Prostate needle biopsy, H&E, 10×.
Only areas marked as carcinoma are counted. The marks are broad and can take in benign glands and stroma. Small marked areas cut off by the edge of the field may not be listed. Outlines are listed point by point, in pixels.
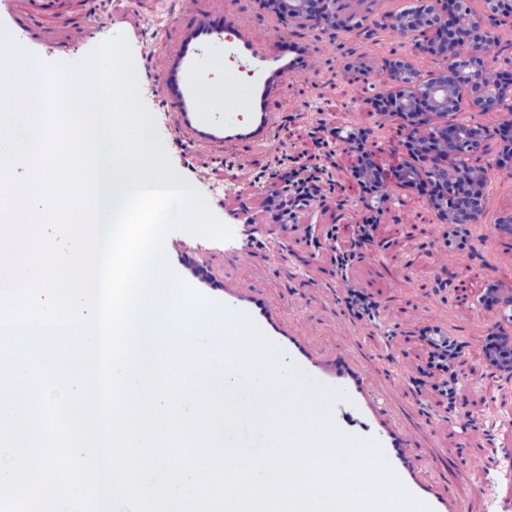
Diagnosis: adenocarcinoma of the prostate
Gleason pattern 4: about 85% of the tissue
No cribriform glands.
Pattern 4:
19,0 19,28 128,27 144,83 227,153 323,359 511,483 511,0 23,0 22,24